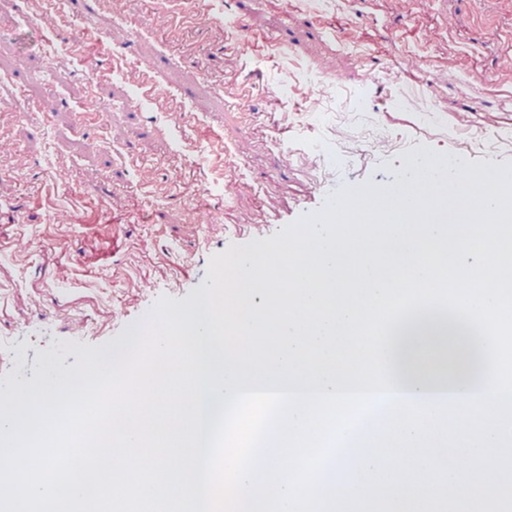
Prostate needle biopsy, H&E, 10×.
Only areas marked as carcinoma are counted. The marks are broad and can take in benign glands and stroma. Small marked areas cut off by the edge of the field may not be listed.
No carcinoma. Benign prostate.